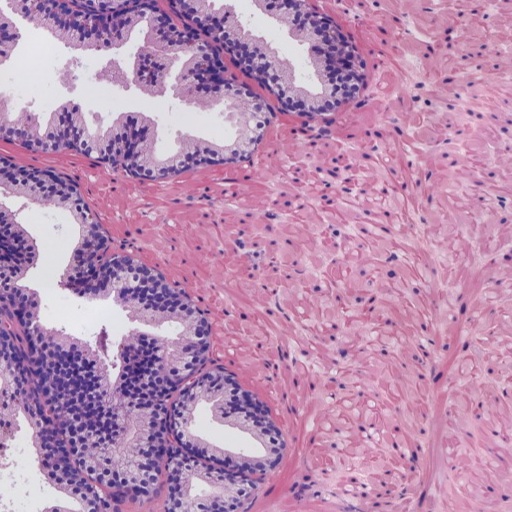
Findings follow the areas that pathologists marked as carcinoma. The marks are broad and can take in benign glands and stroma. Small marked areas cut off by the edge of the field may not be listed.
H&E section of a prostate core biopsy.
No carcinoma. Benign prostate.